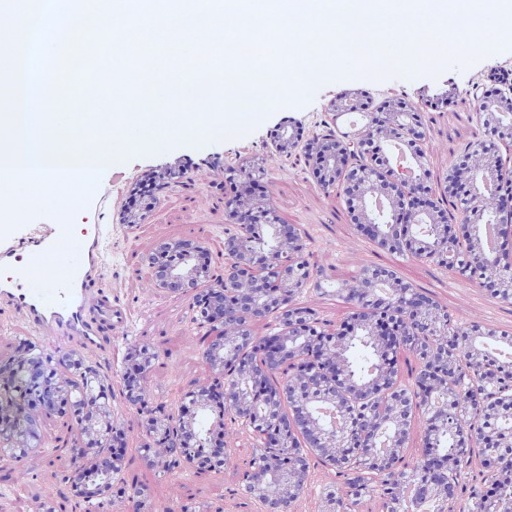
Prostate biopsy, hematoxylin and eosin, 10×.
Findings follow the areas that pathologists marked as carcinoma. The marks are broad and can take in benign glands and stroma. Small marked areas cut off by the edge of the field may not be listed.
Diagnosis: prostatic adenocarcinoma
Gleason pattern 3: nearly all of the tissue